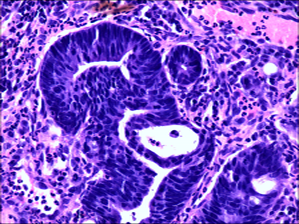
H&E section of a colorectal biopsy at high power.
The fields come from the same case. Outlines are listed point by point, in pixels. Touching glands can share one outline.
Tumor in the picture above:
67,34 45,55 40,89 71,135 90,112 82,151 113,176 88,182 83,208 99,223 169,223 209,164 213,136 181,117 145,37 111,23
179,45 169,52 166,60 170,73 176,82 194,82 200,74 200,55 188,46
273,145 262,142 228,161 214,185 210,208 194,223 260,223 287,177
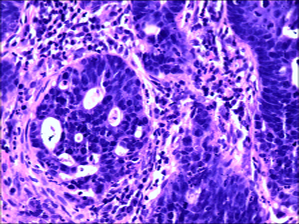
Tumor in the picture above:
11,0 0,0 0,41 7,31 15,28 19,19 17,9
19,63 9,64 5,61 0,61 0,93 4,93 11,85 12,81 17,77
116,56 83,59 82,71 66,69 30,122 38,160 69,188 91,183 99,192 105,181 122,174 123,155 142,145 141,127 147,120 135,114 141,107 139,81
138,37 144,37 153,43 161,41 175,25 175,13 184,6 185,0 131,0
143,54 144,66 147,70 156,67 166,73 181,71 172,58 161,54 156,56 151,53
195,102 193,134 183,139 181,150 183,170 172,193 159,199 154,216 159,223 259,223 257,197 247,202 242,179 223,175 217,166 217,149 209,143 210,116
227,0 232,28 258,55 264,88 254,118 261,148 278,154 270,175 298,182 298,0
Diagnosis: colorectal adenocarcinoma.